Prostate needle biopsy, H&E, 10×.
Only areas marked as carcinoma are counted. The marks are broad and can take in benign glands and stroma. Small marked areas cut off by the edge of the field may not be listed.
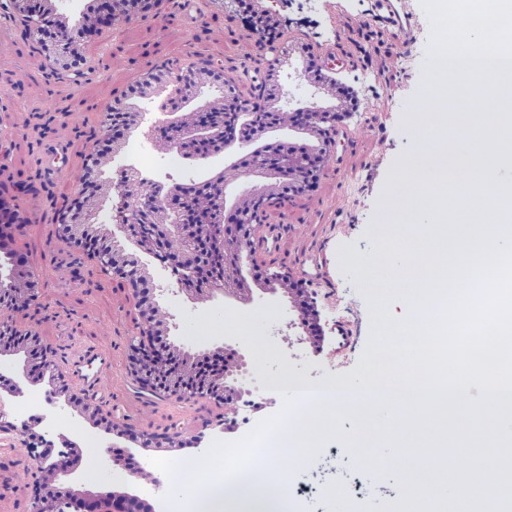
No carcinoma. Benign prostate.